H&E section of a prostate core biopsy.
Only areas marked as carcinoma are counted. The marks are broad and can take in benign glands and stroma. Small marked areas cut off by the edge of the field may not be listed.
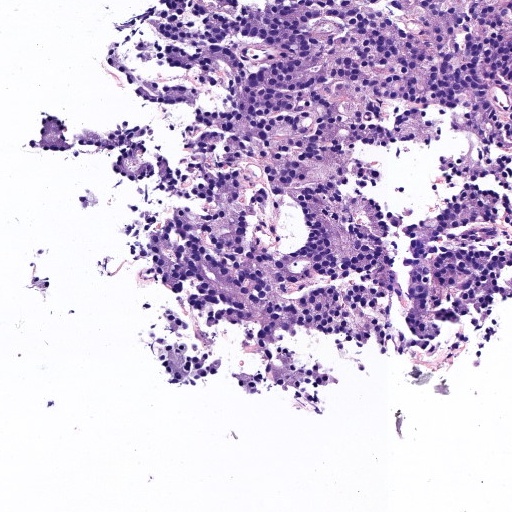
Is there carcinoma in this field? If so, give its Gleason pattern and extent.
Yes: adenocarcinoma of the prostate, Gleason pattern 4.
Pattern 4 in about 25% of the tissue.
There is a cribriform component.